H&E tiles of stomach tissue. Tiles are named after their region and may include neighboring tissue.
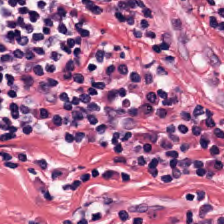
Lymphocyte aggregate.
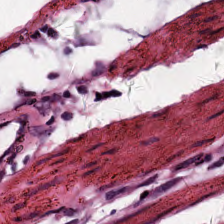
Muscle.
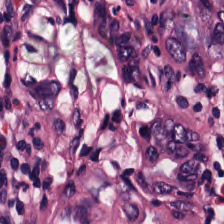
Tumor epithelium.
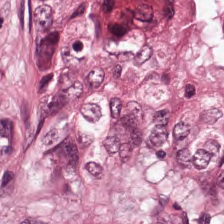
Tumor epithelium.